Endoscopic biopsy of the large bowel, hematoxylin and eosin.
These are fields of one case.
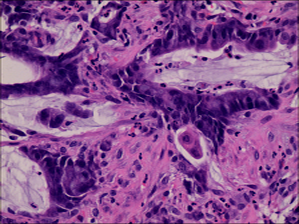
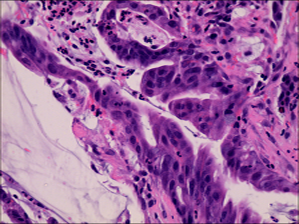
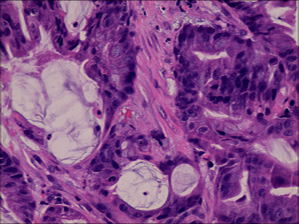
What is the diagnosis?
Colorectal adenocarcinoma.